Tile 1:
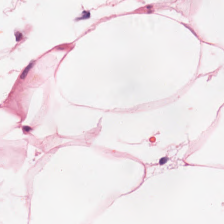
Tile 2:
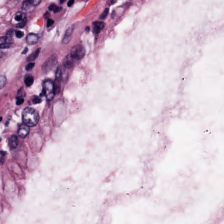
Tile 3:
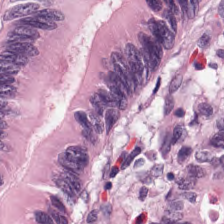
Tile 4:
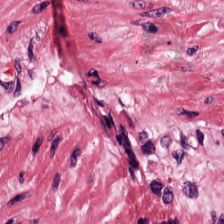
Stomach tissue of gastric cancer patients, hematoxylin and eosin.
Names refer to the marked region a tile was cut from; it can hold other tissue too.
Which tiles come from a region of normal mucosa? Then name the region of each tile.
None of them.
Tile 1: adipose tissue.
Tile 2: mucus.
Tile 3: tumor epithelium.
Tile 4: muscle.